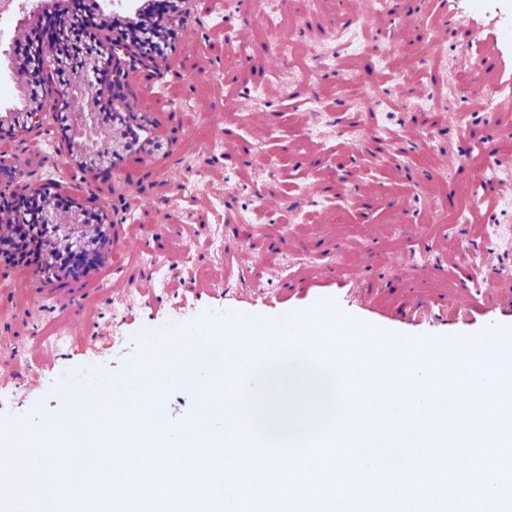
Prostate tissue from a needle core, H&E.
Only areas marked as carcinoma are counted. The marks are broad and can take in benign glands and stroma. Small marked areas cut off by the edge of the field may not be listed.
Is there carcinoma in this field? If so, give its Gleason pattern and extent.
Benign prostatic tissue; no carcinoma.